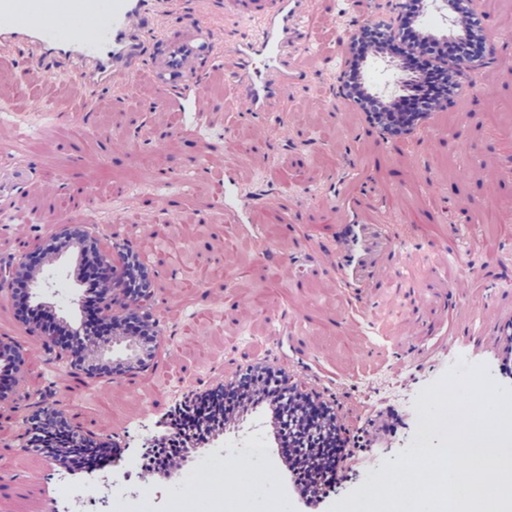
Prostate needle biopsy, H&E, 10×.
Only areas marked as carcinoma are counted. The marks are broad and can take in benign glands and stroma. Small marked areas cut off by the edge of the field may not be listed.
Benign prostatic tissue; no carcinoma.